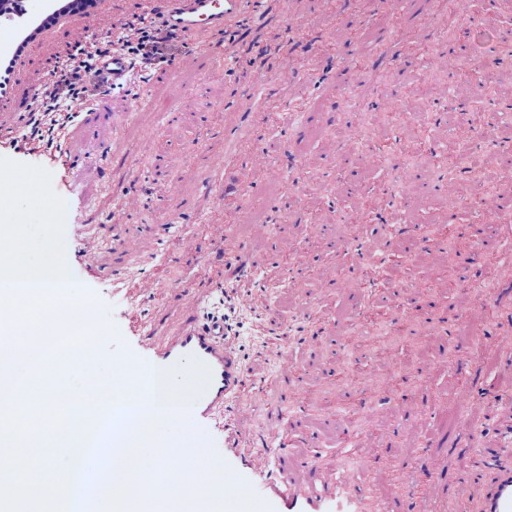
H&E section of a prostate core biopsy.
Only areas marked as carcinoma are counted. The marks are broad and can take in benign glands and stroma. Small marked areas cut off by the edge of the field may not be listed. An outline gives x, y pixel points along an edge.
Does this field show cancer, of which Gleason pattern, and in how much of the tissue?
Benign prostatic tissue; no carcinoma.